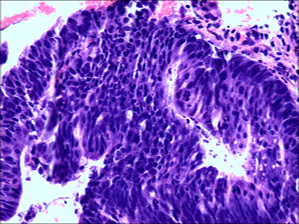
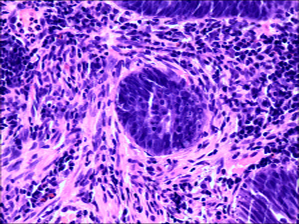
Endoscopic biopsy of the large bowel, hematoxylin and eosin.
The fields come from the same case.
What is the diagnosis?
Colorectal adenocarcinoma.